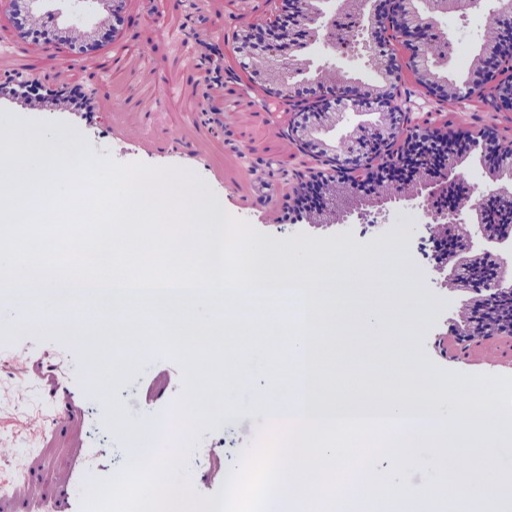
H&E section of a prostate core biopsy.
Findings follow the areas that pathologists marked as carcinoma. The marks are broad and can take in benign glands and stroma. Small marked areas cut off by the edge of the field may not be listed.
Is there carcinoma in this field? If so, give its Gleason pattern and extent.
Benign prostatic tissue; no carcinoma.